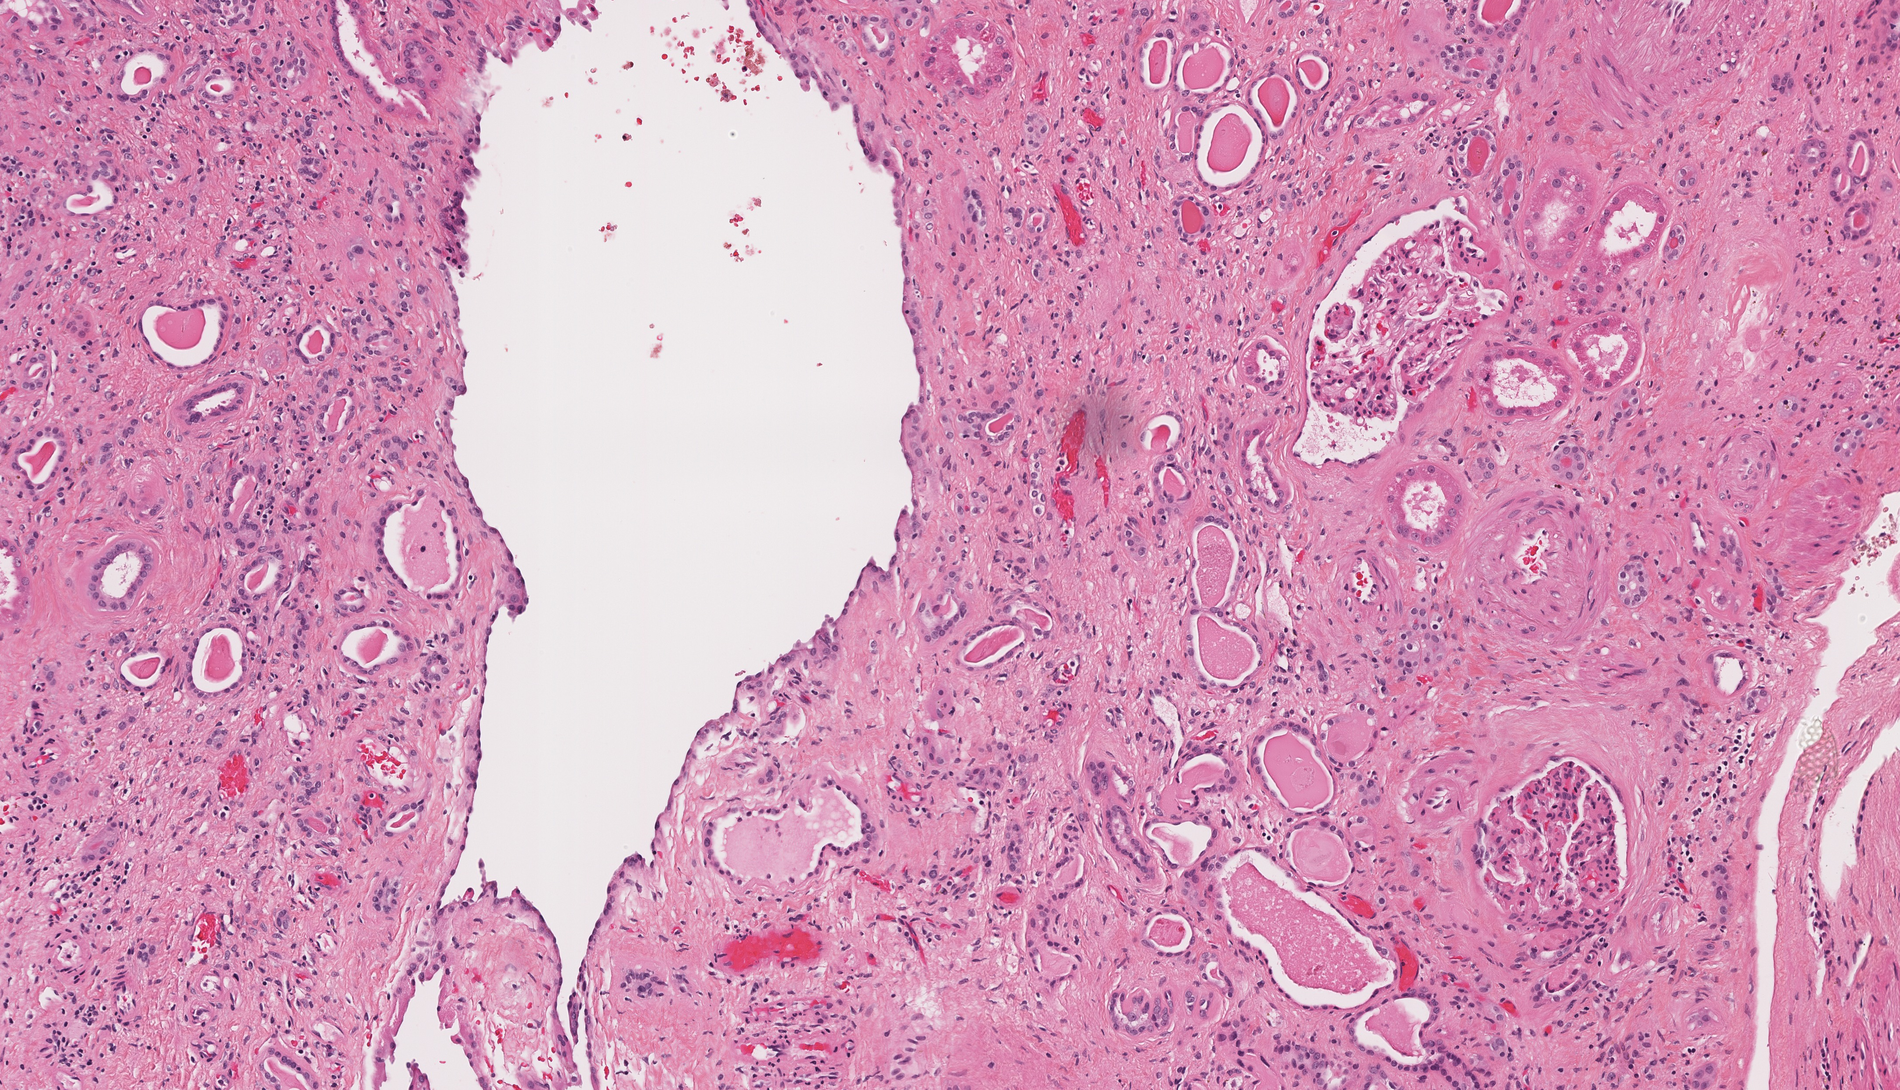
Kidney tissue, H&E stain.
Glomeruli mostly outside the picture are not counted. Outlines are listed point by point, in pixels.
Non-sclerosed glomerulus: (1454, 194) (1400, 203) (1324, 266) (1282, 417) (1292, 468) (1344, 471) (1388, 451) (1458, 368) (1484, 322) (1495, 279) (1491, 231)
Non-sclerosed glomerulus: (1582, 755) (1512, 780) (1477, 824) (1479, 925) (1518, 961) (1570, 959) (1614, 934) (1641, 888) (1641, 832) (1625, 785)
2 glomeruli, none sclerotic.